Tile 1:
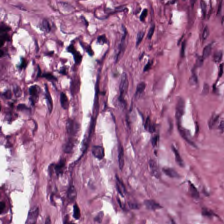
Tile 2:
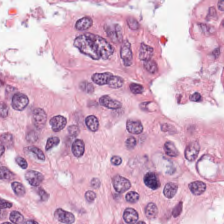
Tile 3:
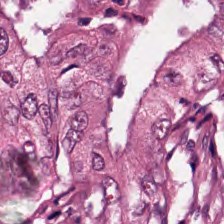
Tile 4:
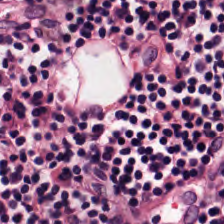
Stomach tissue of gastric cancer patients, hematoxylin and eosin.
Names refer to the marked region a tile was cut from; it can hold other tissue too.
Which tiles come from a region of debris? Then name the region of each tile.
None of them.
Tile 1: stroma.
Tile 2: tumor epithelium.
Tile 3: tumor epithelium.
Tile 4: lymphocyte aggregate.